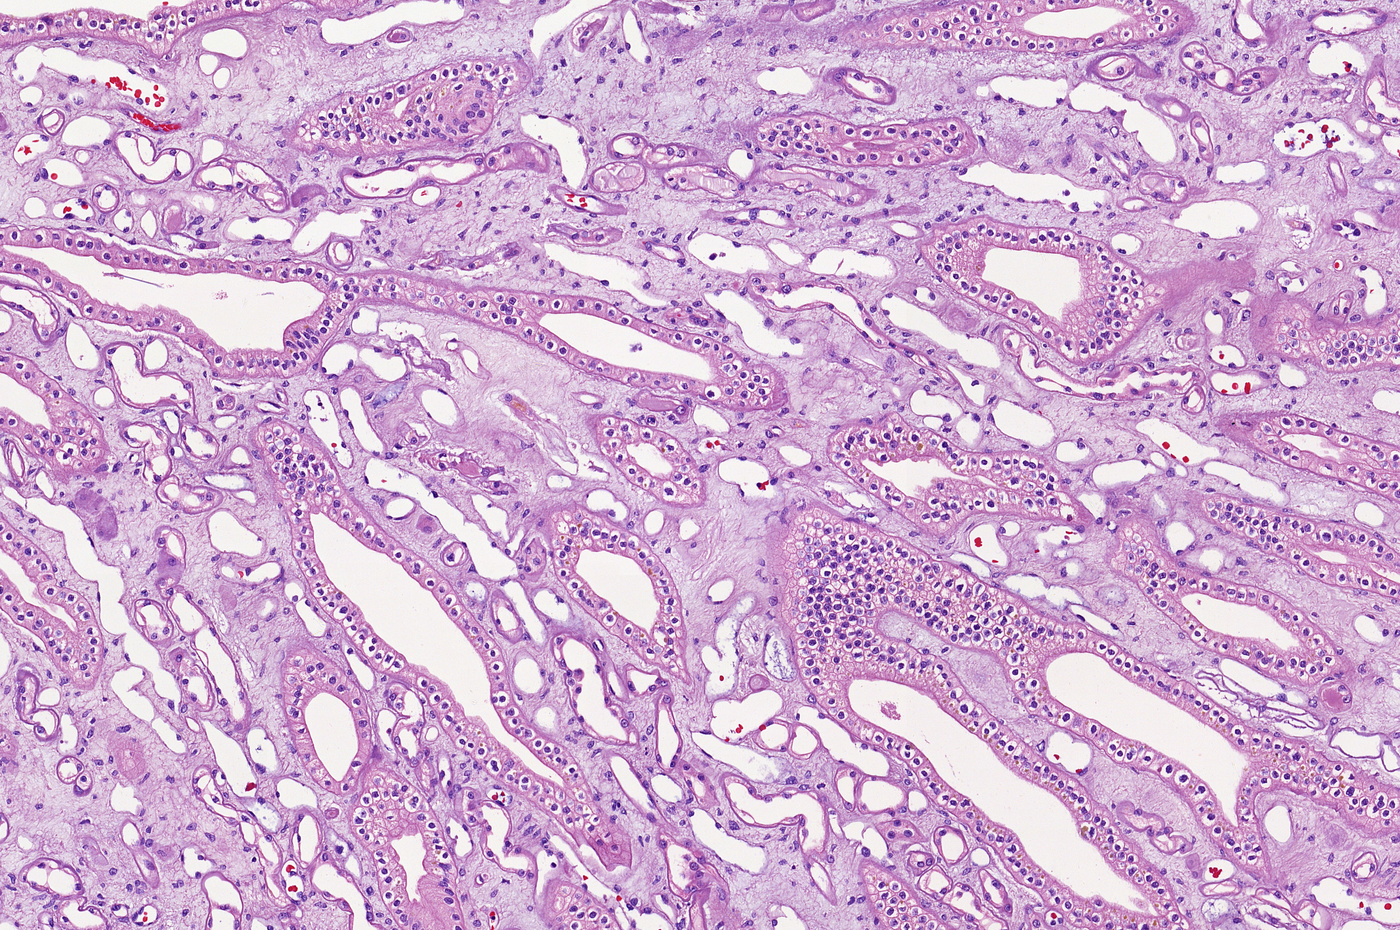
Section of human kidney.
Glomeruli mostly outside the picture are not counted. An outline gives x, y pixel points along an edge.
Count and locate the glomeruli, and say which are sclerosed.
No glomeruli in this field.